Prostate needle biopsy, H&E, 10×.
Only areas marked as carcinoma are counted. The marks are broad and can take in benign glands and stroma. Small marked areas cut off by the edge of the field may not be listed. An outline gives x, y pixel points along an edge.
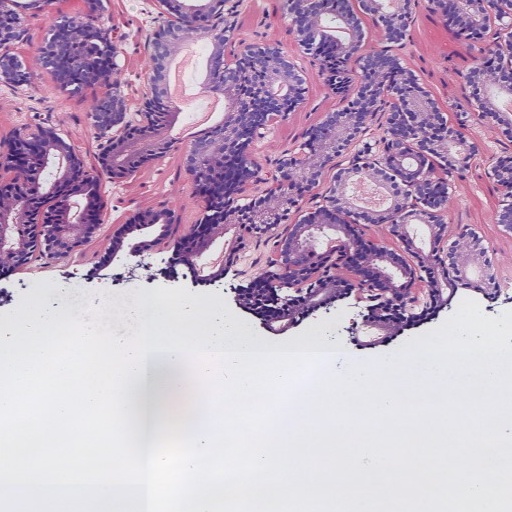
Adenocarcinoma, Gleason pattern 3 in nearly all of the tissue.
Pattern 3:
0,0 0,287 396,302 511,272 511,0